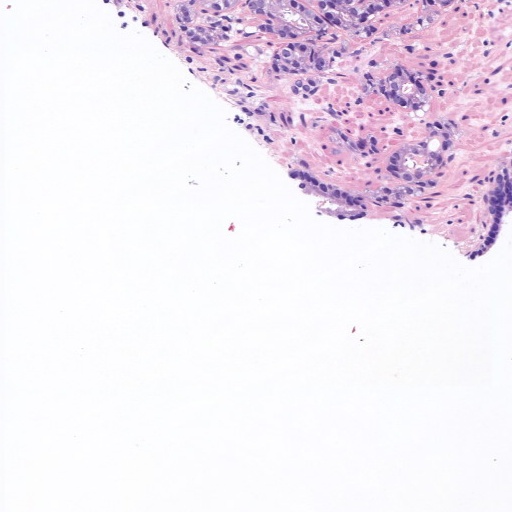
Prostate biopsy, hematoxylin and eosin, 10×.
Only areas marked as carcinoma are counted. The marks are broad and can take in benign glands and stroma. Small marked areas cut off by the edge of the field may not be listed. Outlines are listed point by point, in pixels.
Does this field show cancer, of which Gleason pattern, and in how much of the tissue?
Yes: adenocarcinoma of the prostate, Gleason pattern 3.
Pattern 3 in about 90% of the tissue.
Pattern 3:
(99, 0) (221, 92) (341, 222) (423, 219) (480, 158) (484, 110) (511, 79) (511, 0)